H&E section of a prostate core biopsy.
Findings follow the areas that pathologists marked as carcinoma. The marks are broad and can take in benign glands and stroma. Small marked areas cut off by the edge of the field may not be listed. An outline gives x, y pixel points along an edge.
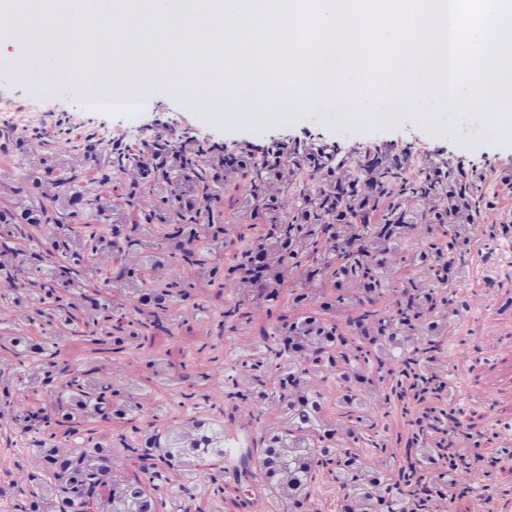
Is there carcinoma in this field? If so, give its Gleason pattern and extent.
Yes: adenocarcinoma of the prostate, Gleason pattern 5.
Pattern 5 in about 90% of the tissue.
Pattern 5:
0,121 0,511 511,511 507,219